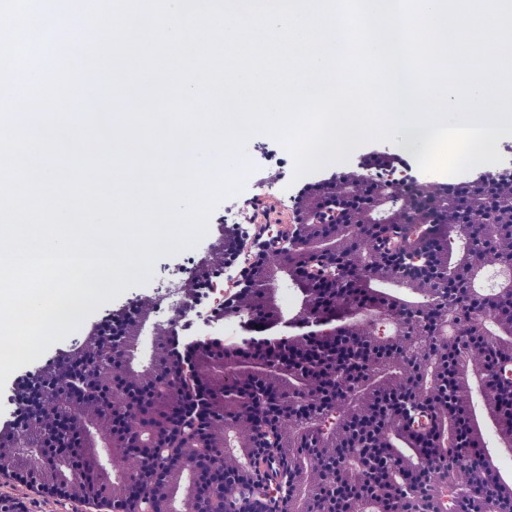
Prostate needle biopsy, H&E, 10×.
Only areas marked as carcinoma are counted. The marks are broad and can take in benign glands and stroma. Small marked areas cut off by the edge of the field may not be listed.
Diagnosis: prostatic adenocarcinoma
Gleason pattern 4: about 90% of the tissue
There is a cribriform component.